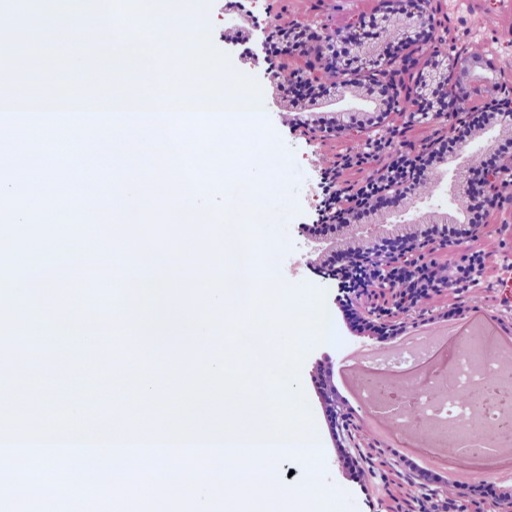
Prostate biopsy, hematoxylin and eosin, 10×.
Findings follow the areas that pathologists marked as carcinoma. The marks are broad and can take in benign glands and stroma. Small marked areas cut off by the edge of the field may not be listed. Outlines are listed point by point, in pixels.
Prostatic adenocarcinoma, Gleason pattern 4 in under 5% of the tissue.
Pattern 4:
(455, 0) (479, 42) (501, 56) (511, 71) (511, 0)